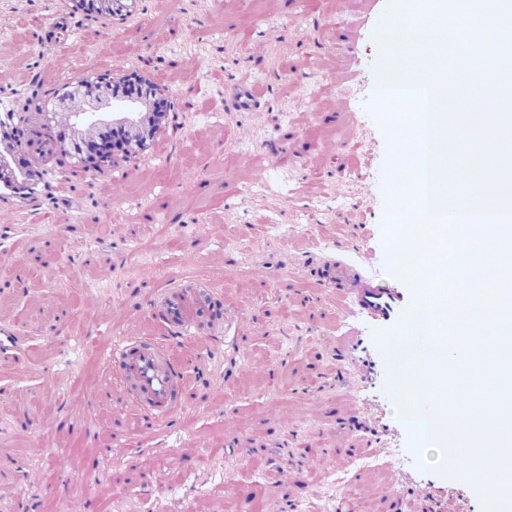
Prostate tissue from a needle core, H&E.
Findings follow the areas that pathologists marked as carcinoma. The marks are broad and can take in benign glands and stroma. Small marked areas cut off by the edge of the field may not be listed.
No carcinoma. Benign prostate.